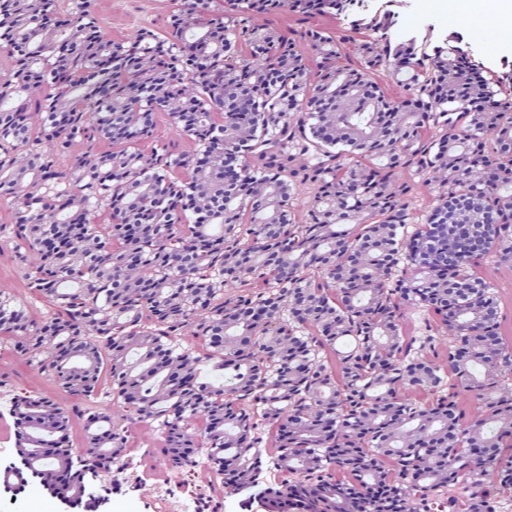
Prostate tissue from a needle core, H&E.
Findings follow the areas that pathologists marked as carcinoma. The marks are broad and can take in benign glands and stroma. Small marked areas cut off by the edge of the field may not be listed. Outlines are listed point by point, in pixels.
Diagnosis: adenocarcinoma
Gleason pattern 4: nearly all of the tissue
Pattern 4:
(0, 0) (0, 244) (41, 335) (14, 398) (74, 511) (511, 511) (511, 71) (437, 27)